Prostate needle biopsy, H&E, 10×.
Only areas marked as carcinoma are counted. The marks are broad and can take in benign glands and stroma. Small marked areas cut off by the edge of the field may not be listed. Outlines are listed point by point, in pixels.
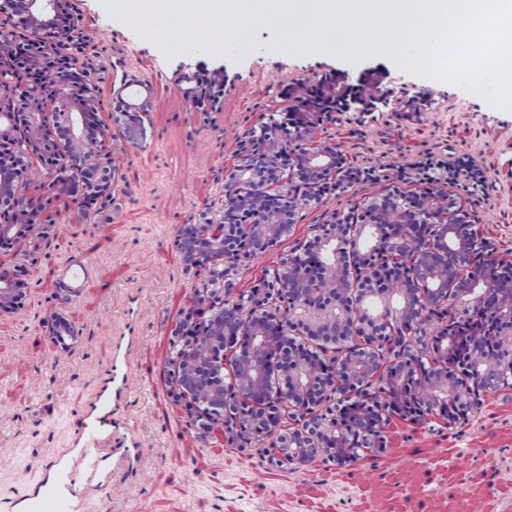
Diagnosis: prostatic adenocarcinoma
Gleason pattern 4: about 65% of the tissue
Pattern 4:
(0, 0) (0, 320) (27, 311) (51, 354) (75, 361) (86, 350) (80, 303) (95, 276) (86, 260) (51, 258) (52, 238) (71, 221) (91, 236) (113, 231) (139, 201) (124, 151) (159, 145) (159, 105) (187, 104) (212, 124) (230, 85) (204, 73) (165, 81) (139, 55) (82, 32) (80, 0)
(511, 153) (500, 206) (461, 151) (359, 160) (307, 145) (384, 121) (397, 81) (378, 62) (284, 68) (210, 200) (166, 224) (175, 299) (157, 392) (180, 441) (255, 469) (377, 472) (395, 454) (396, 420) (465, 428) (511, 396)